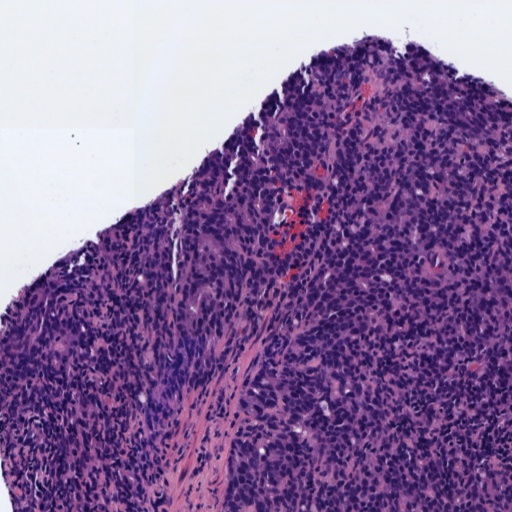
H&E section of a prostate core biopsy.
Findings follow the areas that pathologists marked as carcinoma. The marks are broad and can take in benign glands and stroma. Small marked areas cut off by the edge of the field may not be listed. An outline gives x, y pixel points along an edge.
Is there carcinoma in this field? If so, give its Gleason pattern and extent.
Yes: adenocarcinoma, Gleason pattern 5.
Pattern 5 in about 20% of the tissue.
Pattern 5:
511,184 434,259 333,439 323,511 511,511